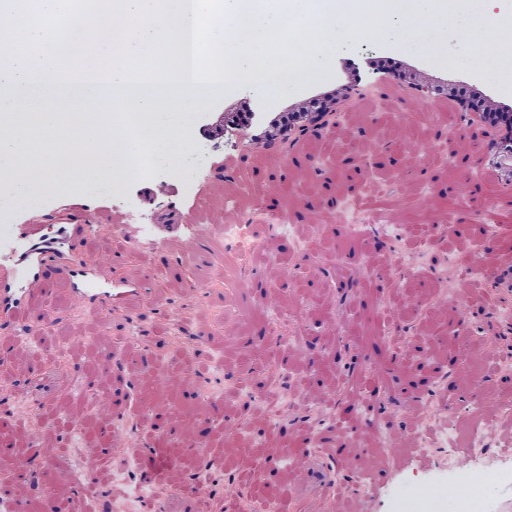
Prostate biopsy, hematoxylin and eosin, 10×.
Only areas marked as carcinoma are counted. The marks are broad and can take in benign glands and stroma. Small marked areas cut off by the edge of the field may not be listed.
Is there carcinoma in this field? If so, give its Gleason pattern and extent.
No carcinoma. Benign prostate.